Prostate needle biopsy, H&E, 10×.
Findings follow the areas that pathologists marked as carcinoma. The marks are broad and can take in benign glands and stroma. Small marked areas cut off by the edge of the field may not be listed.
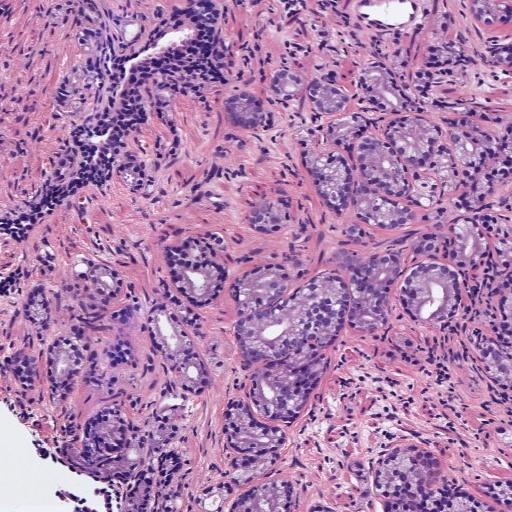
Adenocarcinoma, Gleason pattern 3 in about 25% and pattern 4 in under 5% of the tissue.